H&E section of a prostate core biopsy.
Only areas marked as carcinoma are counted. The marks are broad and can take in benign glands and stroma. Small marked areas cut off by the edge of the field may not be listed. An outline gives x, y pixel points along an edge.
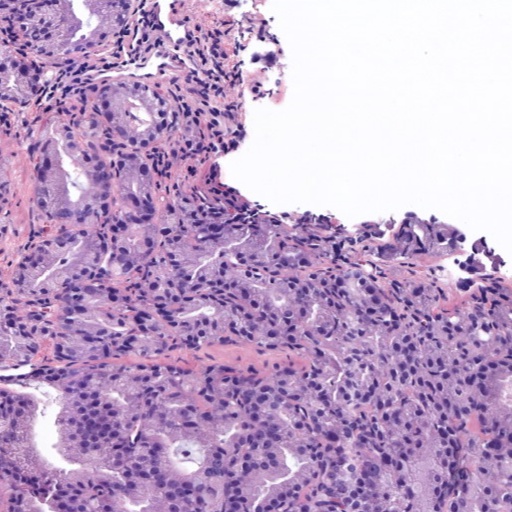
Adenocarcinoma of the prostate, Gleason pattern 4 in nearly all of the tissue.
No cribriform glands.
Pattern 4:
0,0 0,511 511,511 511,304 369,218 270,234 208,195 223,0